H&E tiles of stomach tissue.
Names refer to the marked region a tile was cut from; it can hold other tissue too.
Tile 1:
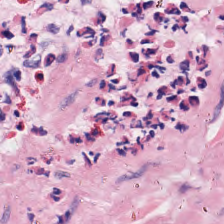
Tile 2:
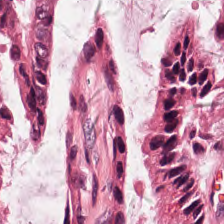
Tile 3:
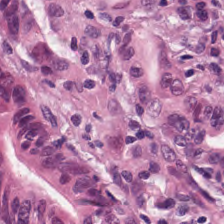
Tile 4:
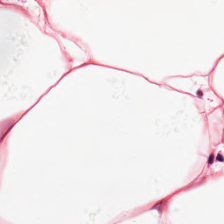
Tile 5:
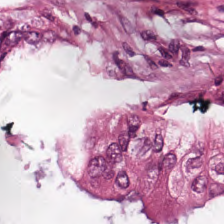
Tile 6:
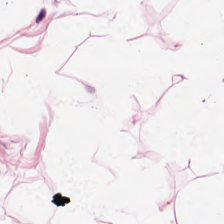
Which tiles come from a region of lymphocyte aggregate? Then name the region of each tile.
None of them.
Tile 1: debris.
Tile 2: normal mucosa.
Tile 3: tumor epithelium.
Tile 4: adipose tissue.
Tile 5: tumor epithelium.
Tile 6: adipose tissue.